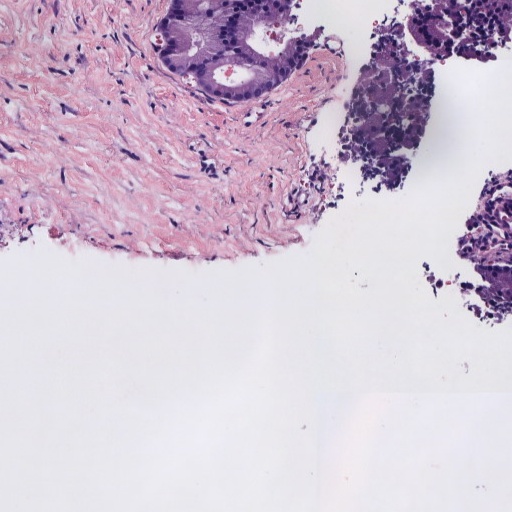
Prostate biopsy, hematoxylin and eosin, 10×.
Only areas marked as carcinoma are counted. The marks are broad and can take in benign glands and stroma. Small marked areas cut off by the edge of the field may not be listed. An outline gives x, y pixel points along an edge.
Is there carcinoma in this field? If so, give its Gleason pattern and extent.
Yes: adenocarcinoma of the prostate, Gleason pattern 4.
Pattern 4 in about 30% of the tissue.
Cribriform glands are present.
Pattern 4:
(167, 42) (167, 71) (207, 108) (262, 102) (317, 57) (310, 24) (293, 0) (182, 0)
(511, 0) (404, 0) (376, 24) (339, 108) (339, 152) (357, 178) (390, 189) (405, 174) (427, 123) (438, 69) (449, 61) (493, 61) (509, 52)
(511, 233) (508, 247) (478, 265) (478, 302) (482, 310) (511, 313)